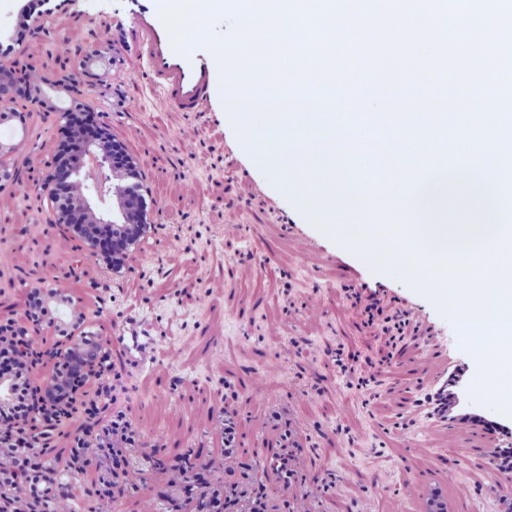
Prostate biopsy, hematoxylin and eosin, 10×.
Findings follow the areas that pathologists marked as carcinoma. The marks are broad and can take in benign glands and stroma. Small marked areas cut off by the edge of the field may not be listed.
Diagnosis: prostatic adenocarcinoma
Gleason pattern 5: under 5% of the tissue